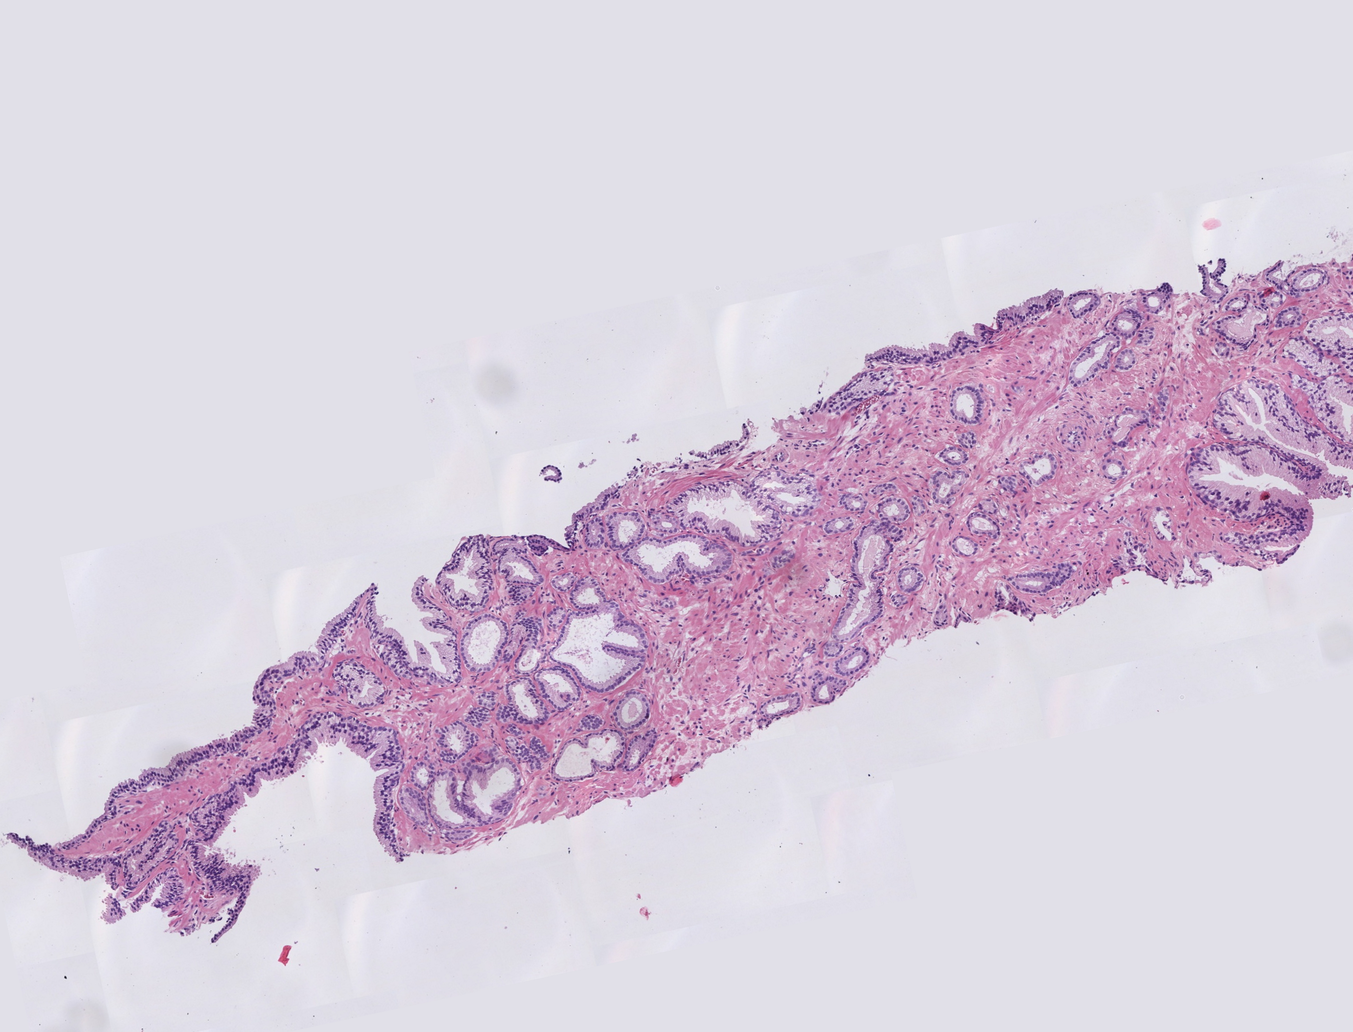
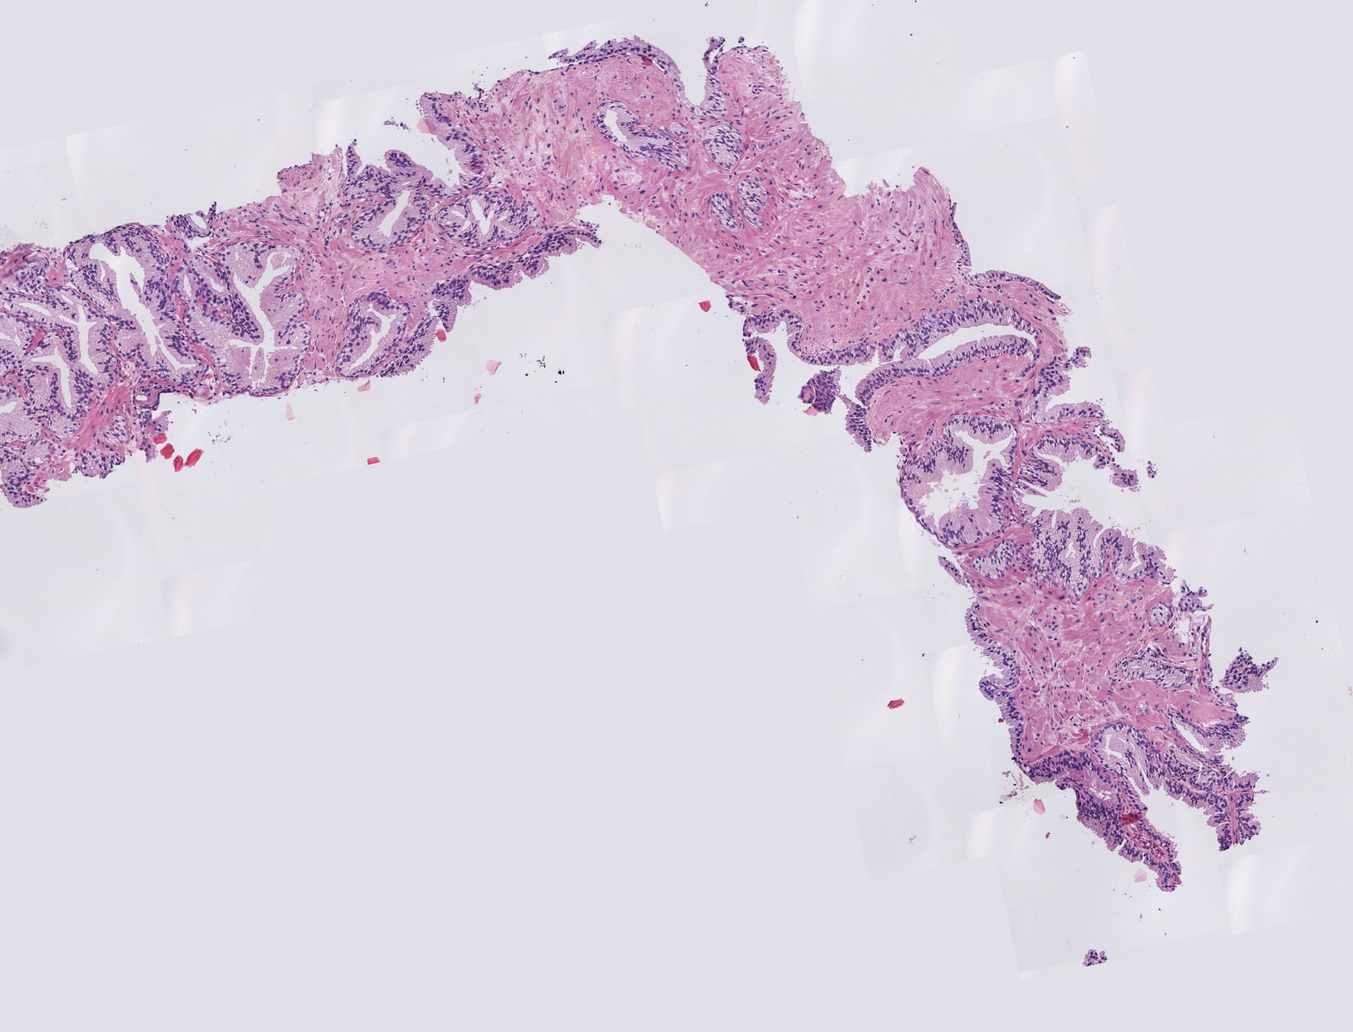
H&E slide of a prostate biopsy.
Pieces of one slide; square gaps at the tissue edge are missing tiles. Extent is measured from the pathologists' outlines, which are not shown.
Adenocarcinoma, Gleason score 3+3=6, grade group 1.
Carcinoma involves about 10% of the tissue.